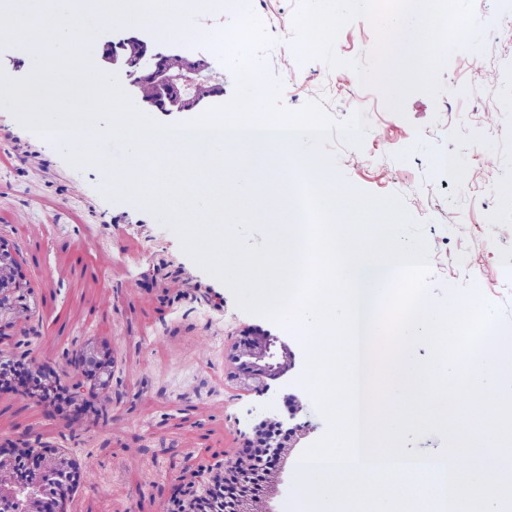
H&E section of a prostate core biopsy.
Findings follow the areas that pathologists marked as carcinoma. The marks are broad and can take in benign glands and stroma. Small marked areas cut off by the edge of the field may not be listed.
Prostatic adenocarcinoma, Gleason pattern 3 in about 20% of the tissue.